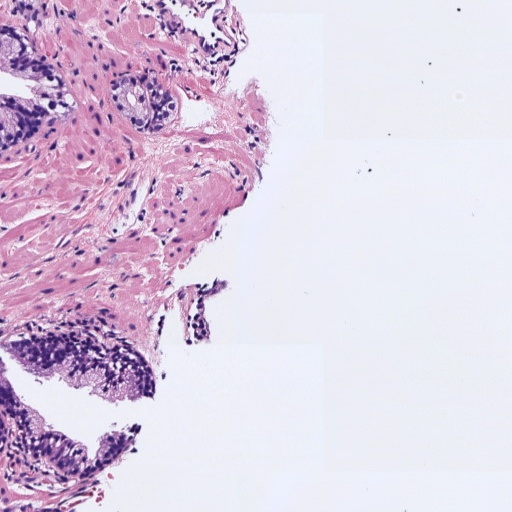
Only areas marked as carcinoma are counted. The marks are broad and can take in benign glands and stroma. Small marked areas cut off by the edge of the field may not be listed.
H&E section of a prostate core biopsy.
No carcinoma. Benign prostate.